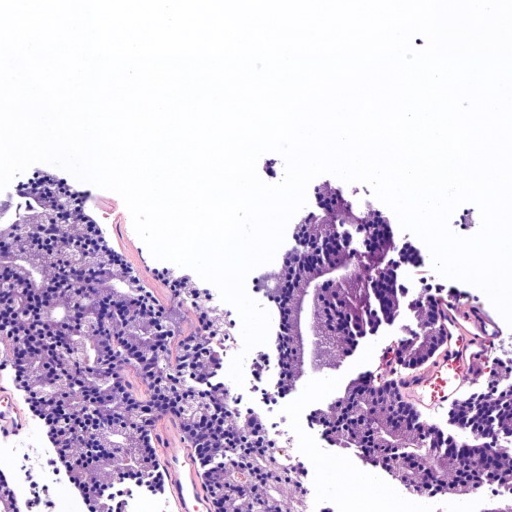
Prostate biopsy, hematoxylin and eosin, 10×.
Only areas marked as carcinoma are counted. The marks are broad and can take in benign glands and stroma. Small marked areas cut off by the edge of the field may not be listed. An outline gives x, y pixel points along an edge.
Adenocarcinoma of the prostate, Gleason pattern 4 in about 30% of the tissue.
Cribriform glands are present.
Pattern 4:
49,208 0,225 0,367 93,505 156,468 149,436 182,401 174,406 176,324 90,220